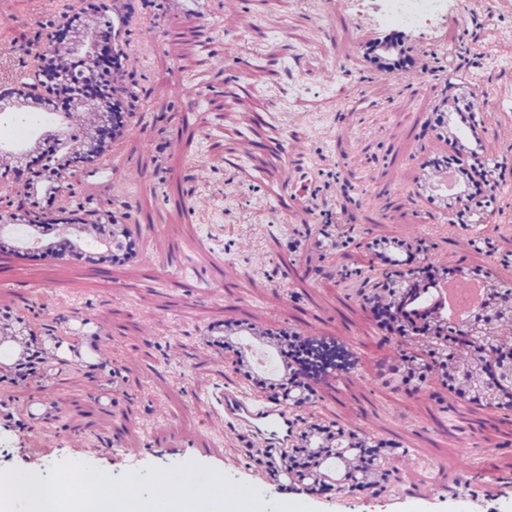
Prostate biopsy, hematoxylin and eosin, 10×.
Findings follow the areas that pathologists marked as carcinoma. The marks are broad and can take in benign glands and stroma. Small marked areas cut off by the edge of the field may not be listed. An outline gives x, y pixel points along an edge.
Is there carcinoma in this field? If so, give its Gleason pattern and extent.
Yes: prostatic adenocarcinoma, Gleason pattern 4.
Pattern 4 in nearly all of the tissue.
Pattern 4:
0,0 0,117 54,117 0,144 0,407 402,490 511,475 511,98 472,0 383,26 384,0